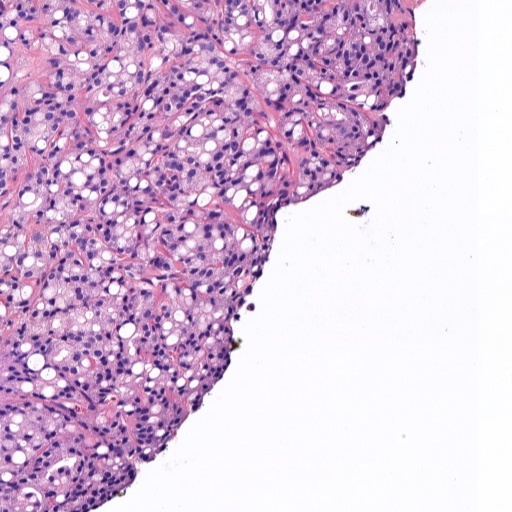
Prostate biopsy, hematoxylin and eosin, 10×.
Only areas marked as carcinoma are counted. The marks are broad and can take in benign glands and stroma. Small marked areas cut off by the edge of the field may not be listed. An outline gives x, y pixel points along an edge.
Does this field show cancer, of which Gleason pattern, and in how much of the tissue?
Yes: prostatic adenocarcinoma, Gleason pattern 4.
Pattern 4 in nearly all of the tissue.
Pattern 4:
413,0 0,0 0,511 79,511 182,421 266,228 407,60